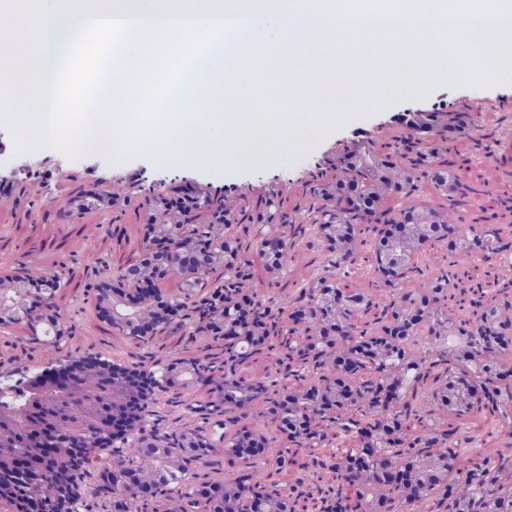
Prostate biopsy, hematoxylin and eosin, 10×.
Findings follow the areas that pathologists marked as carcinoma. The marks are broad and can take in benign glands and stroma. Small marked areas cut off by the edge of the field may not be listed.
Adenocarcinoma, Gleason pattern 5 in about 70% and pattern 4 in about 10% of the tissue.